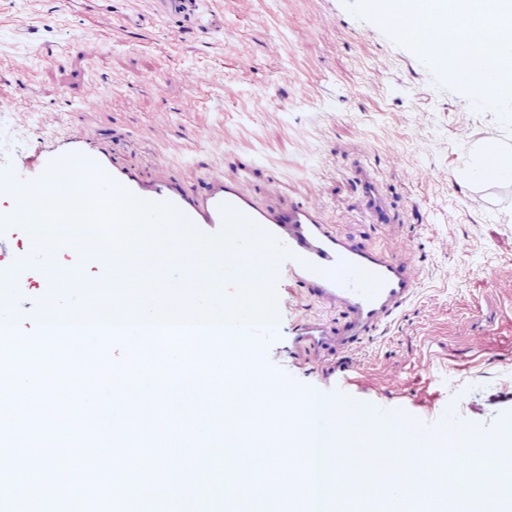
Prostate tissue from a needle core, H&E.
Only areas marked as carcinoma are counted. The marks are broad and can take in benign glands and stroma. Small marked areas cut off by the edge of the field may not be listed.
Benign prostatic tissue; no carcinoma.